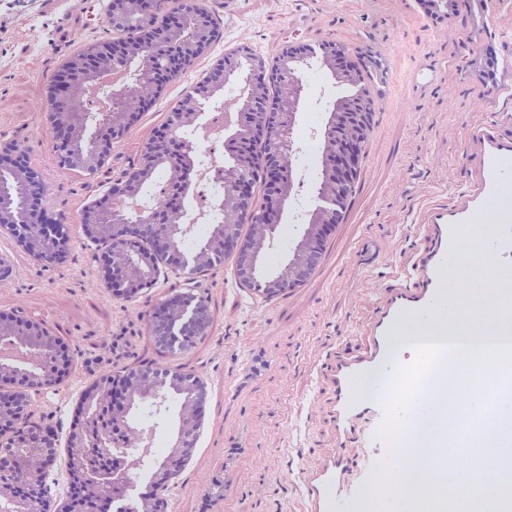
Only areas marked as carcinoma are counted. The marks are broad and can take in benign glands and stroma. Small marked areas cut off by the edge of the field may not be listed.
H&E section of a prostate core biopsy.
Diagnosis: adenocarcinoma of the prostate
Gleason pattern 3: about 75% of the tissue